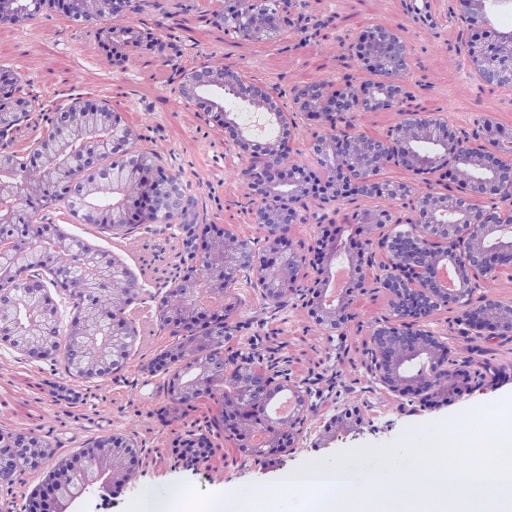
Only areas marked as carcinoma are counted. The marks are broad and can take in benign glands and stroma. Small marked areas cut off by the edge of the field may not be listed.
Prostate tissue from a needle core, H&E.
Adenocarcinoma of the prostate, Gleason pattern 3 in nearly all of the tissue.